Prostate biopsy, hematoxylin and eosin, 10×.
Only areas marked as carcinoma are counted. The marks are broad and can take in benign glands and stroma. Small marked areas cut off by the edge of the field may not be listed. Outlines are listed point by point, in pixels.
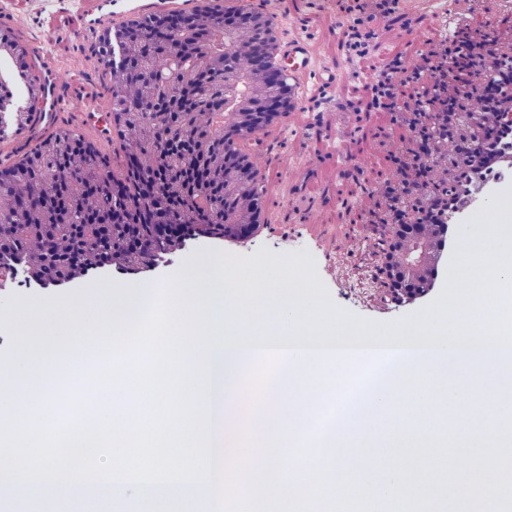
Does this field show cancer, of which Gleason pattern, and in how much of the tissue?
Yes: prostatic adenocarcinoma, Gleason patterns 4 and 3.
Pattern 4 in about 40% and pattern 3 in under 5% of the tissue.
Cribriform glands are present.
Pattern 4:
1,12 0,56 6,57 6,66 0,67 0,154 28,135 44,106 43,83 35,60
258,12 190,2 101,29 96,48 118,86 127,165 116,177 92,141 61,135 0,170 0,257 16,277 46,285 94,270 136,274 190,242 259,233 264,199 237,143 289,114 295,95
Pattern 3:
439,218 406,216 398,224 385,256 387,280 397,299 418,297 426,292 433,279 434,264 442,248 446,224